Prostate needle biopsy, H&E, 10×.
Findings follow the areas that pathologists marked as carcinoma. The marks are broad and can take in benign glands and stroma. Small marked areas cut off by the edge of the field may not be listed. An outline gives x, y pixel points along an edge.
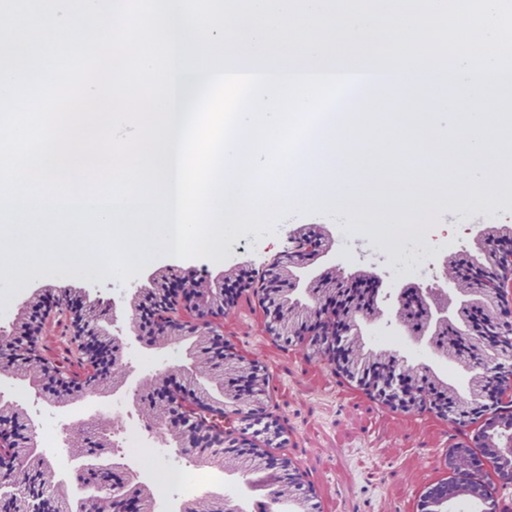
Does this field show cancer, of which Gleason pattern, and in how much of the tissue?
Yes: adenocarcinoma, Gleason pattern 3.
Pattern 3 in about 5% of the tissue.
Pattern 3:
511,405 476,426 463,444 450,444 441,453 444,474 410,497 410,511 445,511 446,504 458,499 477,501 478,511 511,511